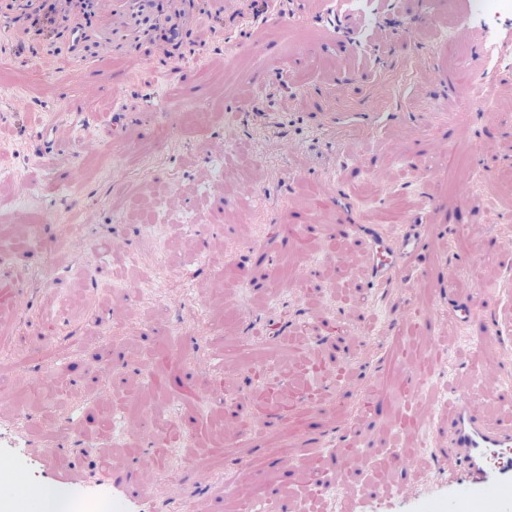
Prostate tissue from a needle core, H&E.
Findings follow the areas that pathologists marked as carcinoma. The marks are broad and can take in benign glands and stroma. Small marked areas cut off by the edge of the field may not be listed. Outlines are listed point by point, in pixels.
No carcinoma. Benign prostate.